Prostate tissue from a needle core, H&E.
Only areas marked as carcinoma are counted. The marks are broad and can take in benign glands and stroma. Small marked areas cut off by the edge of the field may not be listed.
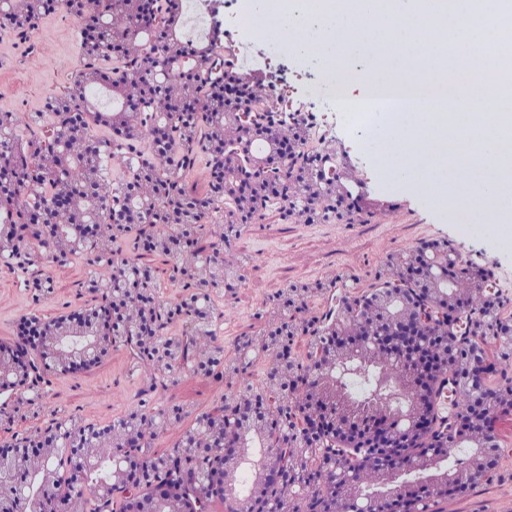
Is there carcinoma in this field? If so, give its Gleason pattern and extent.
Yes: adenocarcinoma, Gleason pattern 4.
Pattern 4 in nearly all of the tissue.
No cribriform glands.